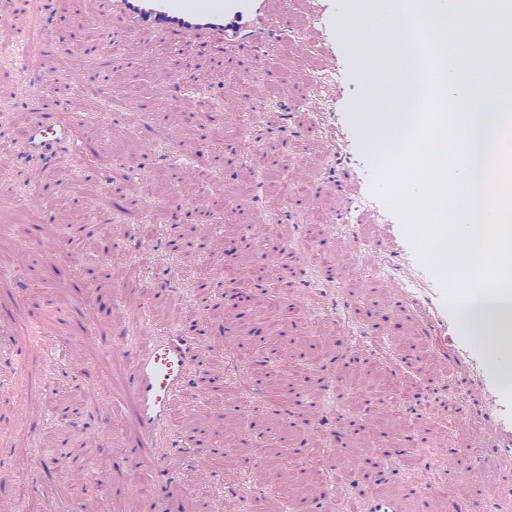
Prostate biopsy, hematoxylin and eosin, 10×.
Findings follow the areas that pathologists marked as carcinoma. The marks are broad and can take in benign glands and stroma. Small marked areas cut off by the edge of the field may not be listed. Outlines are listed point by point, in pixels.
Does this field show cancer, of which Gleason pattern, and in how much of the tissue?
Benign prostatic tissue; no carcinoma.